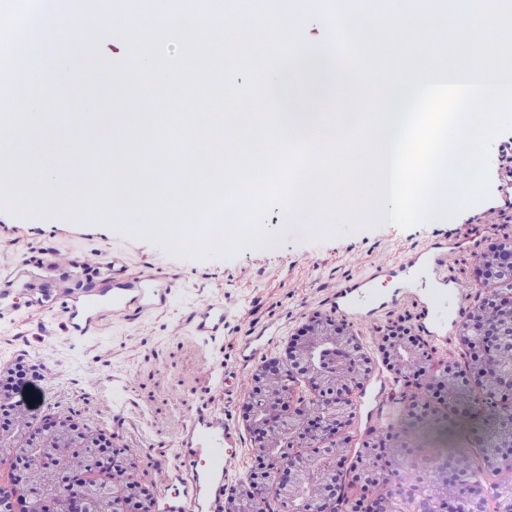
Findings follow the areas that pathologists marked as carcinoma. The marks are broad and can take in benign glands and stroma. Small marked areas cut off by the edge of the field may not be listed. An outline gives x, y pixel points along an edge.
Prostate needle biopsy, H&E, 10×.
Prostatic adenocarcinoma, Gleason pattern 4 in about 55% of the tissue.
Pattern 4:
0,363 0,511 183,511 135,454 69,412 49,384
511,149 495,204 430,228 448,325 371,298 273,332 233,399 218,511 511,511